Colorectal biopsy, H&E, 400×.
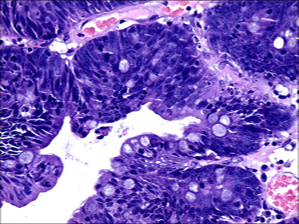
Impression: high-grade dysplasia (intraepithelial neoplasia).